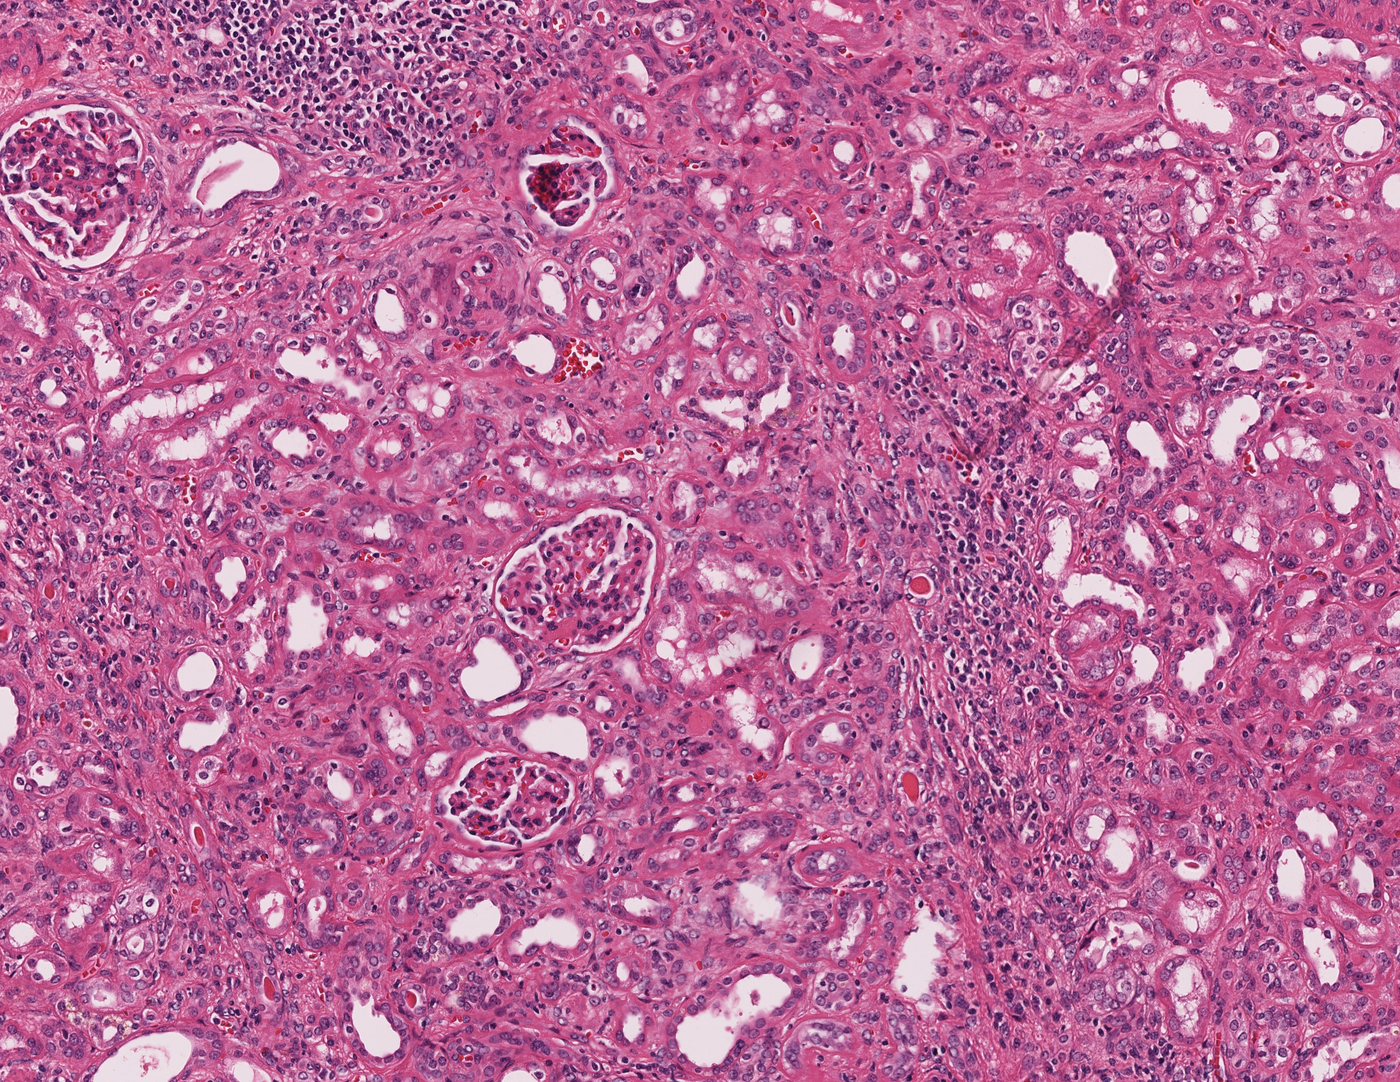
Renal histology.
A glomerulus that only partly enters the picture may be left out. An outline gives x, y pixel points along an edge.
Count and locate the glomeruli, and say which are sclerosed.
4 glomeruli, none sclerotic.
Non-sclerosed:
- (139, 100) (78, 92) (26, 104) (0, 126) (0, 246) (39, 273) (78, 276) (138, 247) (163, 199) (166, 148) (cut by the edge)
- (449, 776) (445, 829) (491, 856) (544, 852) (583, 817) (566, 766) (496, 750)
- (670, 528) (618, 503) (562, 512) (521, 540) (489, 585) (508, 636) (557, 657) (612, 664) (653, 626) (668, 582)
- (569, 112) (524, 141) (520, 195) (544, 241) (595, 228) (630, 189) (617, 137)